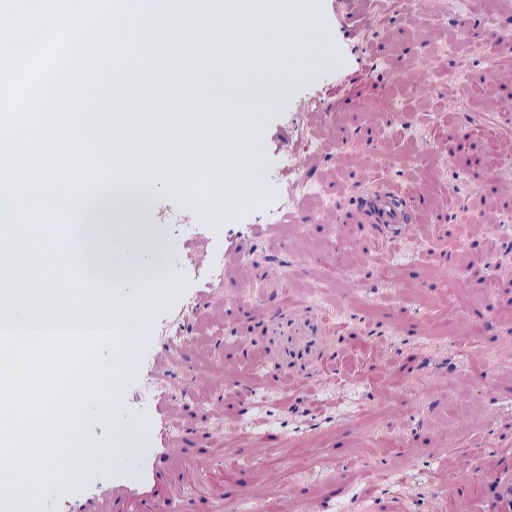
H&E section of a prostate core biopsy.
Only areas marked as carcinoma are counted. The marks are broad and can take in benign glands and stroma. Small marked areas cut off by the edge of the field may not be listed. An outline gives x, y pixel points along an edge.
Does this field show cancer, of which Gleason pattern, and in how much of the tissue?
Benign prostatic tissue; no carcinoma.